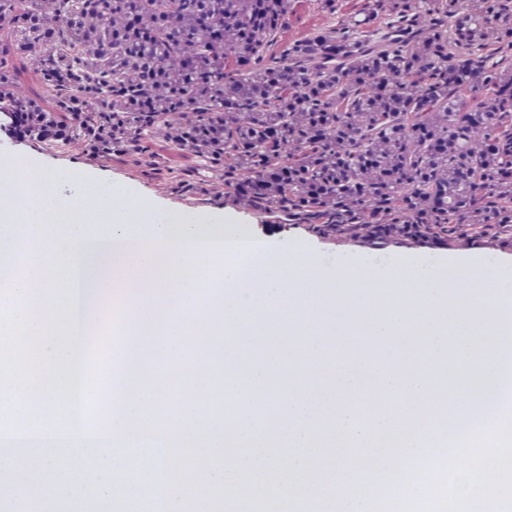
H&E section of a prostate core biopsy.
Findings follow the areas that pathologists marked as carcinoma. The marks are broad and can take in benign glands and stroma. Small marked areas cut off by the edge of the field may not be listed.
Diagnosis: adenocarcinoma
Gleason pattern 5: nearly all of the tissue